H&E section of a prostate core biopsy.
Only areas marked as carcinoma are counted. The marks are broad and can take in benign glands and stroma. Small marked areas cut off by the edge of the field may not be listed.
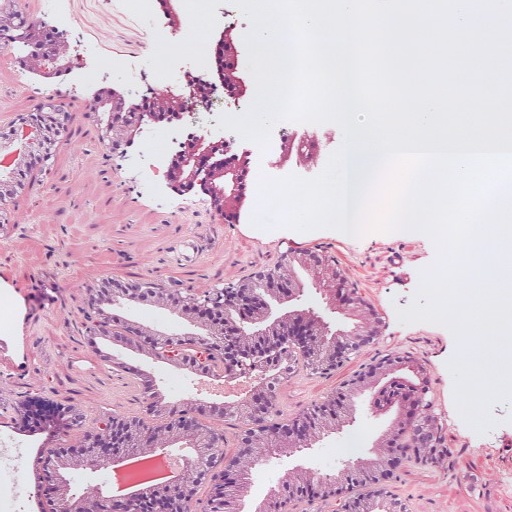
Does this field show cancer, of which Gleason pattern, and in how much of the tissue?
Yes: adenocarcinoma, Gleason patterns 3 and 4.
Pattern 3 in about 45% and pattern 4 in about 5% of the tissue.